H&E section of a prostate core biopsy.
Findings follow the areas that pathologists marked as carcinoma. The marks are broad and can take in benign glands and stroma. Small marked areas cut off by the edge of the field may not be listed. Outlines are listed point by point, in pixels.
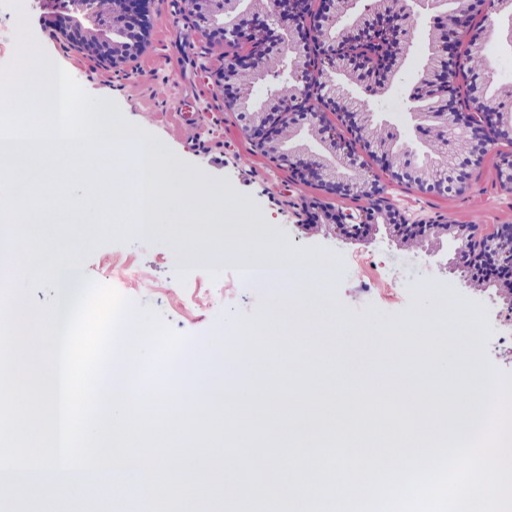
Benign prostatic tissue; no carcinoma.